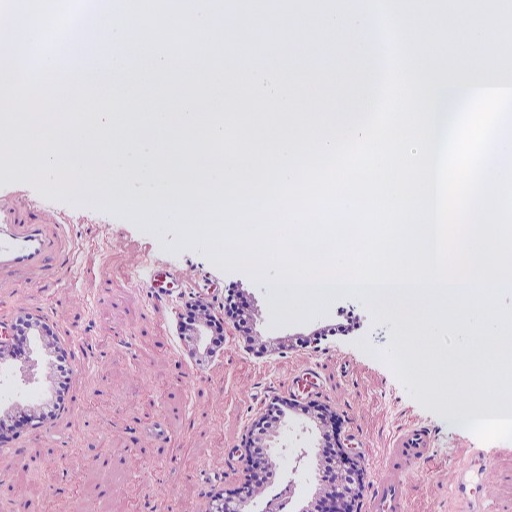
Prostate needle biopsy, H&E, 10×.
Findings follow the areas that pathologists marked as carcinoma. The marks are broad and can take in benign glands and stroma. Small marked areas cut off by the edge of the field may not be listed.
Benign prostatic tissue; no carcinoma.